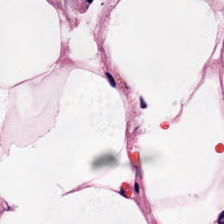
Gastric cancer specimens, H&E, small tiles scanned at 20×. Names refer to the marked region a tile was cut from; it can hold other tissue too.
Region of adipose tissue.
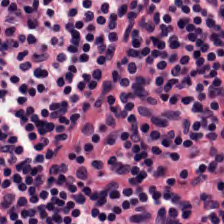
Region of lymphocyte aggregate.